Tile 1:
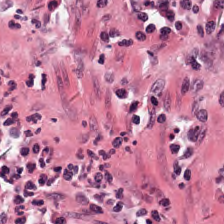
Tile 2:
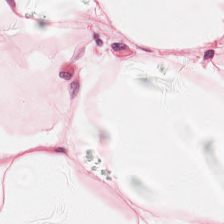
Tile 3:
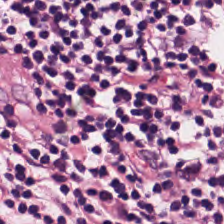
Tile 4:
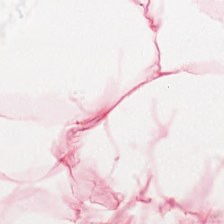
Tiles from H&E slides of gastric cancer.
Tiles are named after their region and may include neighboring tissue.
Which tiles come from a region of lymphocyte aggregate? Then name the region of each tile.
Tile 3.
Tile 1: stroma.
Tile 2: adipose tissue.
Tile 3: lymphocyte aggregate.
Tile 4: adipose tissue.